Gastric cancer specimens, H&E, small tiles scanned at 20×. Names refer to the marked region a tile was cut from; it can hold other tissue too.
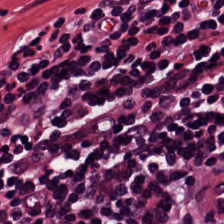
Tissue type: lymphocyte aggregate.